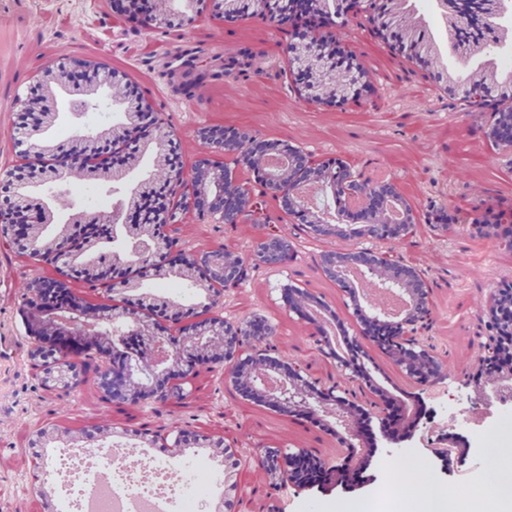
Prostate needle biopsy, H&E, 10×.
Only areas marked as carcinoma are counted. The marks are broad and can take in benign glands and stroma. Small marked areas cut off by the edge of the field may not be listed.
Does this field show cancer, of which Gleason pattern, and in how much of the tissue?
Yes: prostatic adenocarcinoma, Gleason pattern 3.
Pattern 3 in about 35% of the tissue.